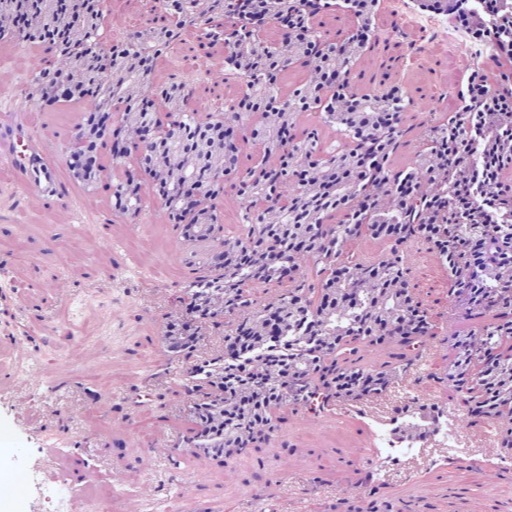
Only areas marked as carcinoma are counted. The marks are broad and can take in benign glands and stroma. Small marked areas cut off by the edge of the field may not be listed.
H&E section of a prostate core biopsy.
Diagnosis: adenocarcinoma
Gleason pattern 4: about 65% of the tissue
No cribriform glands.